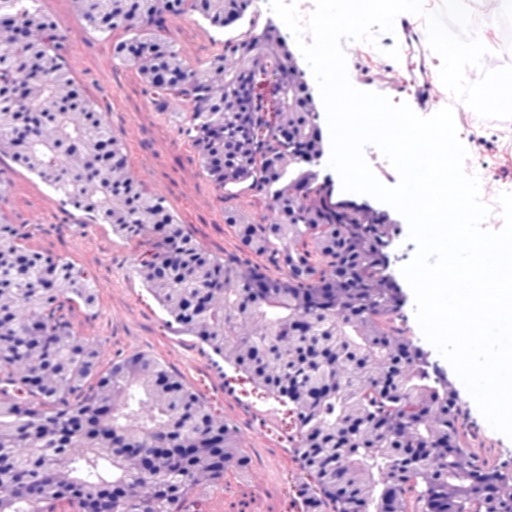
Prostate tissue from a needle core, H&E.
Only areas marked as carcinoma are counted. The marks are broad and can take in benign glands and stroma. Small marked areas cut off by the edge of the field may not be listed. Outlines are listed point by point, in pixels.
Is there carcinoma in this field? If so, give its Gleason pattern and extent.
Yes: adenocarcinoma, Gleason pattern 4.
Pattern 4 in about 35% of the tissue.
Pattern 4:
0,0 0,211 14,206 5,163 103,232 186,340 283,405 300,429 300,511 434,511 442,494 490,501 501,479 460,436 452,395 424,354 357,333 299,283 182,224 129,178 126,133 67,77 64,17 43,0